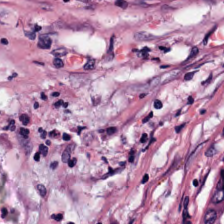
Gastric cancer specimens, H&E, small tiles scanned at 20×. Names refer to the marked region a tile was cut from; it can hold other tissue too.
Region of stroma.
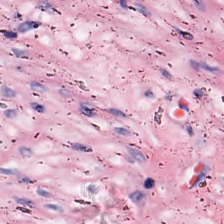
Region of muscle.
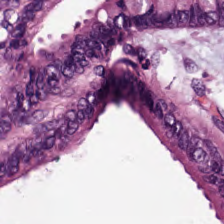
Region of tumor epithelium.
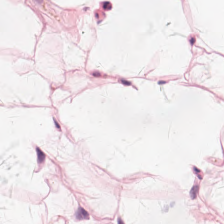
Region of adipose tissue.